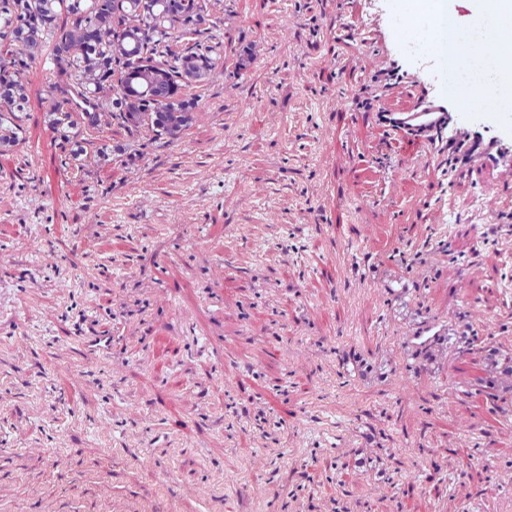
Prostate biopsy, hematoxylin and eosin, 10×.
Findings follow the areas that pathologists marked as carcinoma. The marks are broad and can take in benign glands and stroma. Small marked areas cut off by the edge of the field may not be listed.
Adenocarcinoma, Gleason pattern 4 in about 15% of the tissue.